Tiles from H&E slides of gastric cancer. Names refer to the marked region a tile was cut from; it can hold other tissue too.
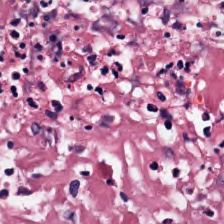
Region of debris.